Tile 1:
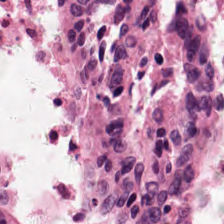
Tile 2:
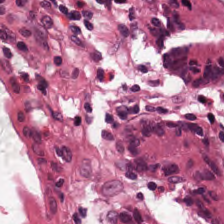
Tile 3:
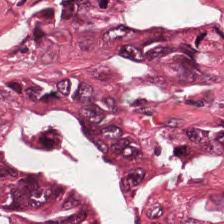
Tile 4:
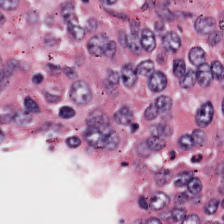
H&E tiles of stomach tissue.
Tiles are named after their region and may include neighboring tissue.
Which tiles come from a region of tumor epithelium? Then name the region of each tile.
Tiles 1, 2, 3 and 4.
Tile 1: tumor epithelium.
Tile 2: tumor epithelium.
Tile 3: tumor epithelium.
Tile 4: tumor epithelium.